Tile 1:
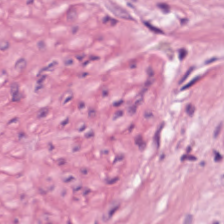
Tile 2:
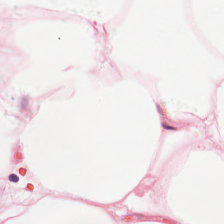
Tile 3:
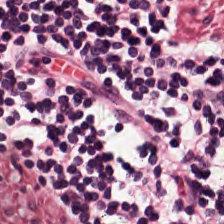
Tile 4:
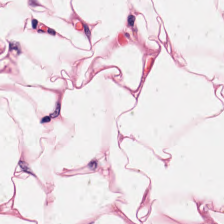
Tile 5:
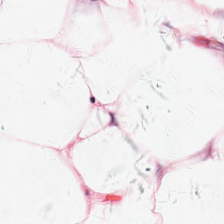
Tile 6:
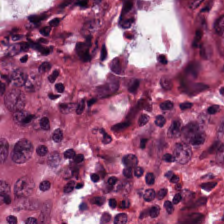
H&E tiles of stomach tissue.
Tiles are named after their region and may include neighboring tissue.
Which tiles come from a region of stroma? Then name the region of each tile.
None of them.
Tile 1: muscle.
Tile 2: adipose tissue.
Tile 3: lymphocyte aggregate.
Tile 4: adipose tissue.
Tile 5: adipose tissue.
Tile 6: tumor epithelium.